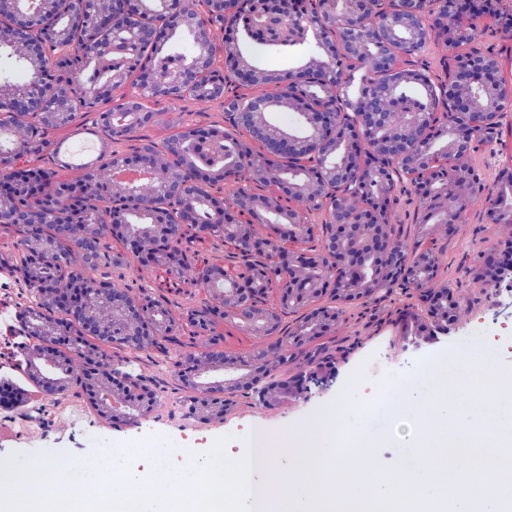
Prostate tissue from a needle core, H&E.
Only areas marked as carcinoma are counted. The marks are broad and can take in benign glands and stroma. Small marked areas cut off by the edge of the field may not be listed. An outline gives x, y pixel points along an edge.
Adenocarcinoma of the prostate, Gleason pattern 3 in nearly all of the tissue.
Pattern 3:
0,0 27,65 0,74 0,416 140,433 297,405 370,333 433,344 511,295 511,0